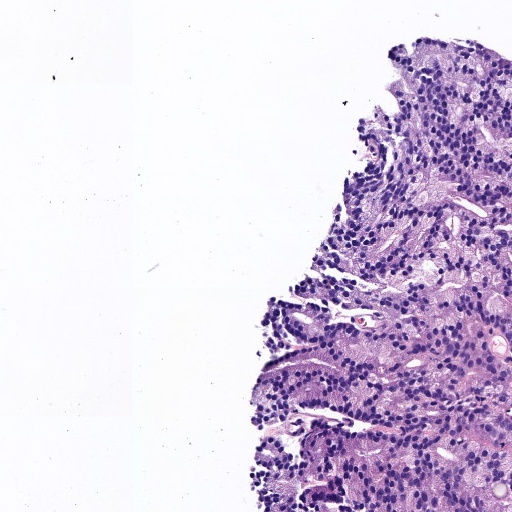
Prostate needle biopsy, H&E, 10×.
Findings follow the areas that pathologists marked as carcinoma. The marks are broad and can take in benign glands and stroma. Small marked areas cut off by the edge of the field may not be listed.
Diagnosis: adenocarcinoma
Gleason pattern 4: about 70% of the tissue
There is a cribriform component.